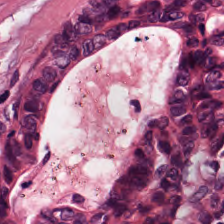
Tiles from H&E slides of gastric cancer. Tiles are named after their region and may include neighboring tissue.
Tissue class: tumor epithelium.